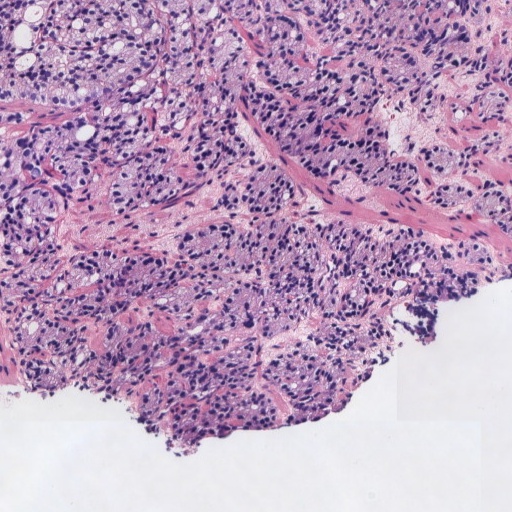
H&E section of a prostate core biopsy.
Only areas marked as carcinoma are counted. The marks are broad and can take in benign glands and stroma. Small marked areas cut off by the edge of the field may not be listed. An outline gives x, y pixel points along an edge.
Diagnosis: adenocarcinoma of the prostate
Gleason pattern 4: nearly all of the tissue
Pattern 4:
0,0 4,394 226,440 310,413 385,313 511,274 511,0